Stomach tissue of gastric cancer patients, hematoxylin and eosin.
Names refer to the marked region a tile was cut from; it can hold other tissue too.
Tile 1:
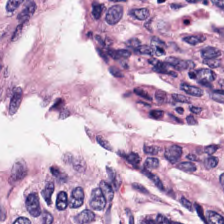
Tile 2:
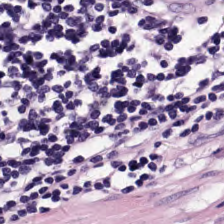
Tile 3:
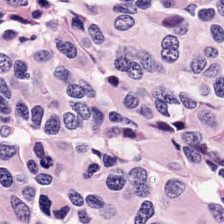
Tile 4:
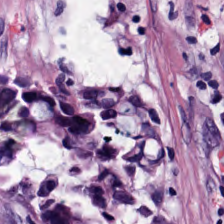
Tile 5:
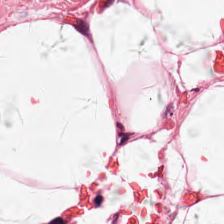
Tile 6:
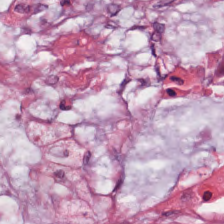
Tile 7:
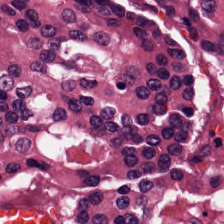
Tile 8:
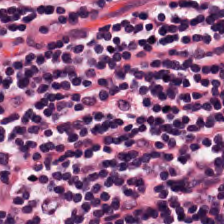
Tile 1: tumor epithelium.
Tile 2: lymphocyte aggregate.
Tile 3: tumor epithelium.
Tile 4: tumor epithelium.
Tile 5: adipose tissue.
Tile 6: mucin.
Tile 7: tumor epithelium.
Tile 8: lymphocyte aggregate.